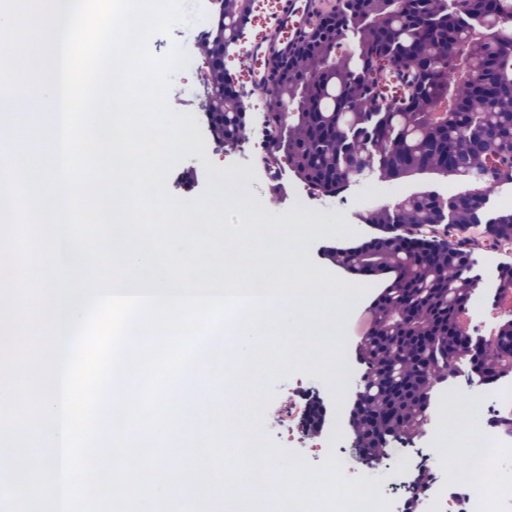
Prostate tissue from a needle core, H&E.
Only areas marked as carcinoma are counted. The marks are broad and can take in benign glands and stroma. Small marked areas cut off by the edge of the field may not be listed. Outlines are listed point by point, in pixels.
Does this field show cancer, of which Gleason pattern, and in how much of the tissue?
Yes: adenocarcinoma, Gleason pattern 4.
Pattern 4 in about 85% of the tissue.
There is a cribriform component.
Pattern 4:
511,0 228,0 223,64 238,96 266,107 265,145 331,197 424,172 468,179 373,208 380,242 325,251 393,277 362,337 354,464 400,445 437,387 511,378 511,210 491,211 511,188